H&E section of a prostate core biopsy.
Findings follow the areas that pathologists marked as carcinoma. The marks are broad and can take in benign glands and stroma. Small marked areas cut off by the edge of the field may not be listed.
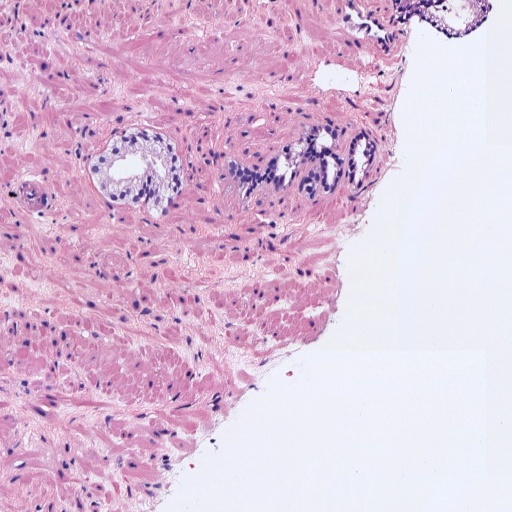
Benign prostatic tissue; no carcinoma.